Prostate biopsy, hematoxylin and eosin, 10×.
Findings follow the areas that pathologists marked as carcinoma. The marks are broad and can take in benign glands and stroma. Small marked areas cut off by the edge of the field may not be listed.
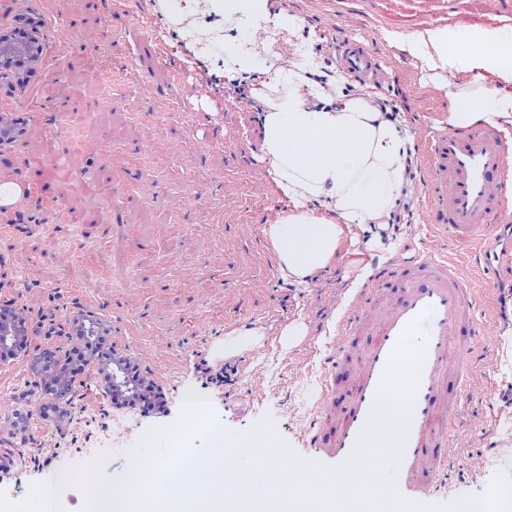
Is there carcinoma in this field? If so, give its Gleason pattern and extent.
Yes: adenocarcinoma, Gleason pattern 3.
Pattern 3 in about 10% of the tissue.